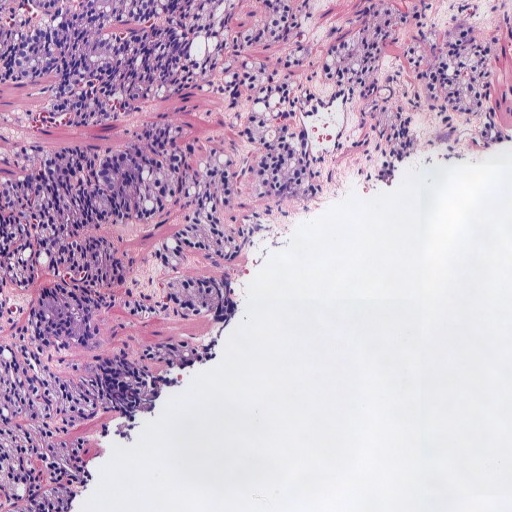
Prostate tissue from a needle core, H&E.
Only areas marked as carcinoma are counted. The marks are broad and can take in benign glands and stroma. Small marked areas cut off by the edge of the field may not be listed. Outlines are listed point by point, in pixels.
Diagnosis: prostatic adenocarcinoma
Gleason pattern 4: nearly all of the tissue
No cribriform glands.
Pattern 4:
0,511 78,492 105,385 198,311 248,207 511,138 511,0 0,0